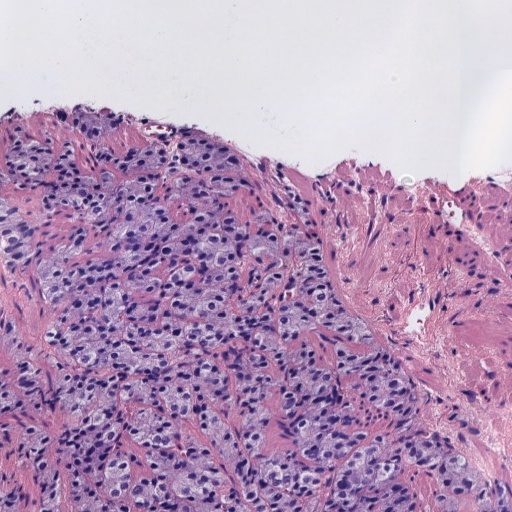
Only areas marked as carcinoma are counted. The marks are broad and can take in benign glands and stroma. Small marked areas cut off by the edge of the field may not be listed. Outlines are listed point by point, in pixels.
H&E section of a prostate core biopsy.
Adenocarcinoma of the prostate, Gleason pattern 5 in about 75% of the tissue.
Pattern 5:
9,120 0,511 511,511 500,476 412,416 410,372 335,295 276,165 207,133 125,152 132,125 53,108 42,138